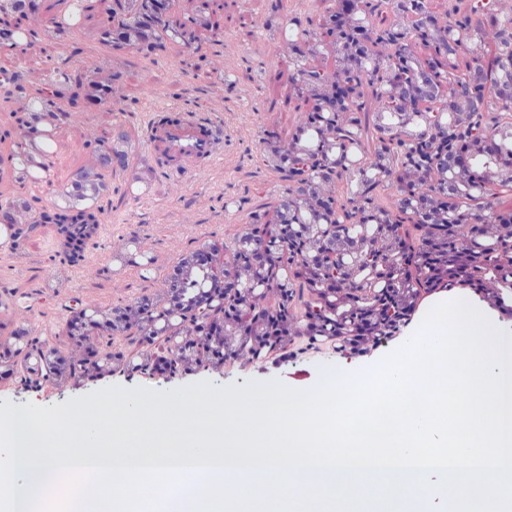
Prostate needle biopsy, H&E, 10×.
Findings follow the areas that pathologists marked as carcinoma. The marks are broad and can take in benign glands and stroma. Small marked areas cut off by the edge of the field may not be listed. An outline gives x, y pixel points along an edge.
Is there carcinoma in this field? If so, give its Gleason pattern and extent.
Yes: adenocarcinoma of the prostate, Gleason pattern 4.
Pattern 4 in nearly all of the tissue.
Pattern 4:
0,0 0,386 351,354 444,287 511,307 511,0